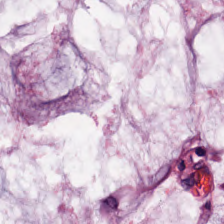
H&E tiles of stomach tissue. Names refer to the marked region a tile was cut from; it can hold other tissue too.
Tissue class: mucin.
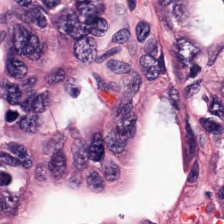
Tissue class: tumor epithelium.
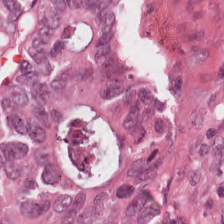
Tissue class: tumor epithelium.
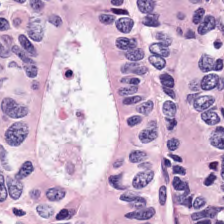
Tissue class: tumor epithelium.